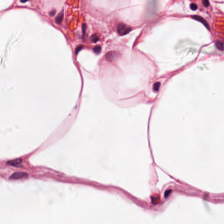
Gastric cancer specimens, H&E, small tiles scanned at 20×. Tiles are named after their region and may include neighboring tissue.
Tissue type: adipose tissue.
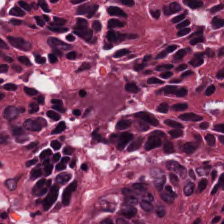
Tissue type: tumor epithelium.
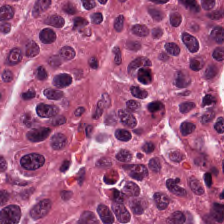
Tissue type: tumor epithelium.
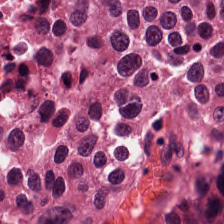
Tissue type: tumor epithelium.
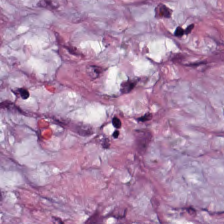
Tissue type: mucus.
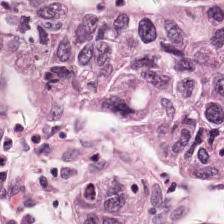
Tissue type: tumor epithelium.